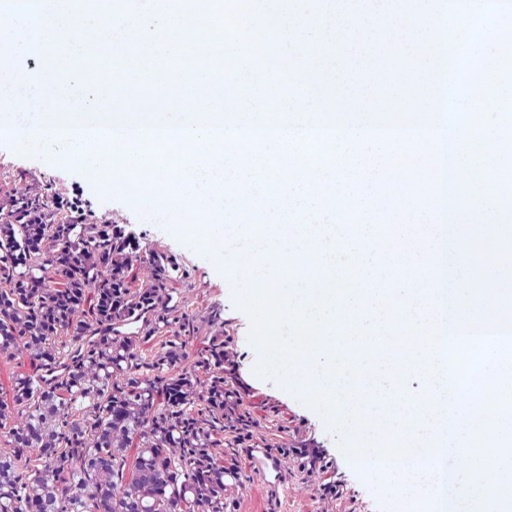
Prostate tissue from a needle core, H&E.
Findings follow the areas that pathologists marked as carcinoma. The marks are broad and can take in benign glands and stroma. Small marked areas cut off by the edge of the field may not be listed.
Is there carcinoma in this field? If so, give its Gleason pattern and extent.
Yes: prostatic adenocarcinoma, Gleason pattern 4.
Pattern 4 in about 40% of the tissue.